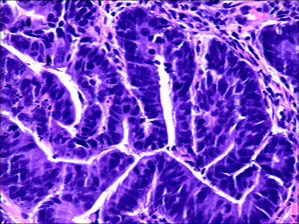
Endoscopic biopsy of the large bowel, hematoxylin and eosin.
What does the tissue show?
Colorectal adenocarcinoma.